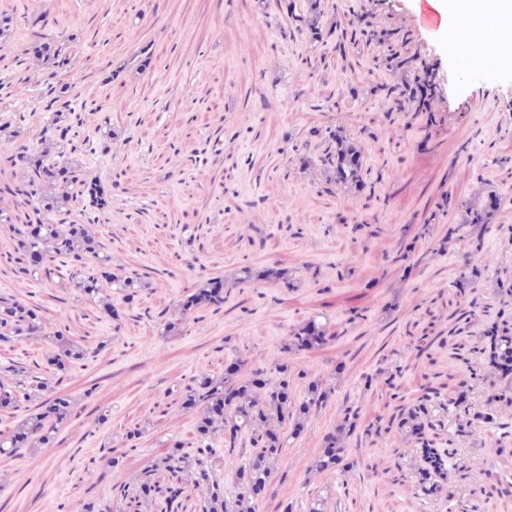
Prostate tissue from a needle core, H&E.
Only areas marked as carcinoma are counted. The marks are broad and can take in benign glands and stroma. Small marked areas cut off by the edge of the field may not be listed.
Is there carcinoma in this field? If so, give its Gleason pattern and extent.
Yes: prostatic adenocarcinoma, Gleason pattern 5.
Pattern 5 in about 50% of the tissue.